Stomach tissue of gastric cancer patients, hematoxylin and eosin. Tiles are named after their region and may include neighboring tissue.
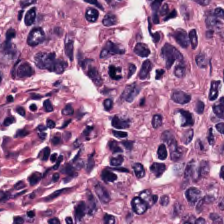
Region of tumor epithelium.
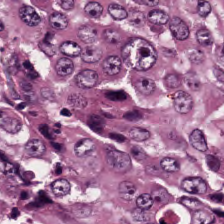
Region of tumor epithelium.
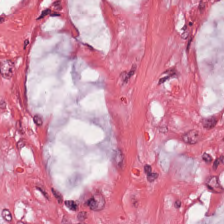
Region of mucin.
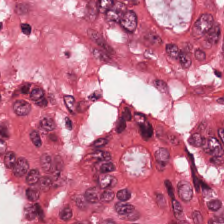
Region of tumor epithelium.